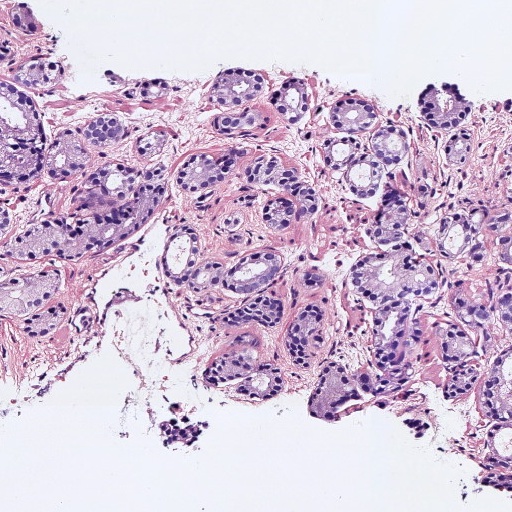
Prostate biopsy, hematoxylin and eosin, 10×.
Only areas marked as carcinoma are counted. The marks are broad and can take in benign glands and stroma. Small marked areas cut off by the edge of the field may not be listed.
Diagnosis: adenocarcinoma
Gleason pattern 3: about 30% of the tissue